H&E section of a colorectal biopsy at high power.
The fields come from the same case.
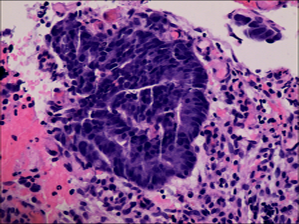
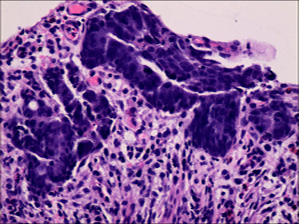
This is colorectal adenocarcinoma.